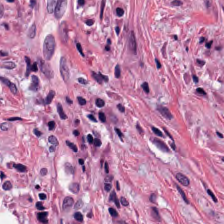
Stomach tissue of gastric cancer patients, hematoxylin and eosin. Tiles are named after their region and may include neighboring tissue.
Stroma.
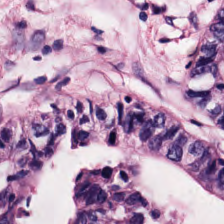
Tumor epithelium.
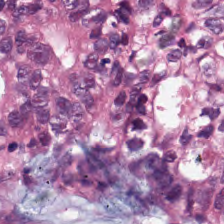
Tumor epithelium.
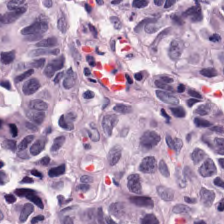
Tumor epithelium.
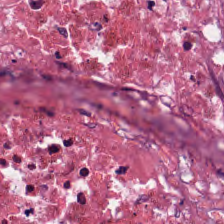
Debris.
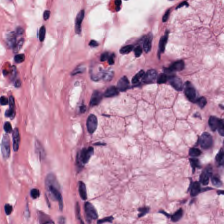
Normal gastric mucosa.